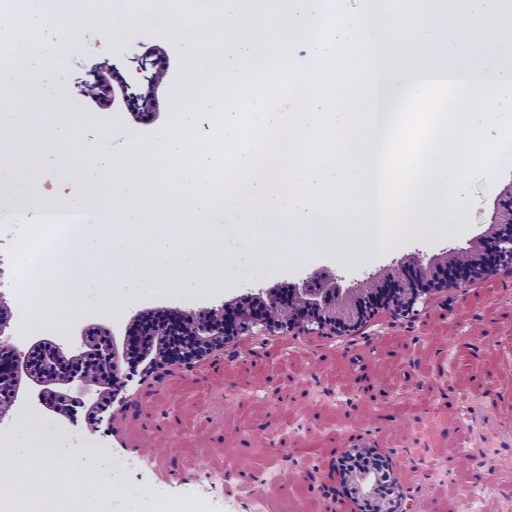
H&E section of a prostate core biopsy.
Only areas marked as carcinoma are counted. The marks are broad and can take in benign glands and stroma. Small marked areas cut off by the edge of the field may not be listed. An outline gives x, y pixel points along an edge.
No carcinoma. Benign prostate.